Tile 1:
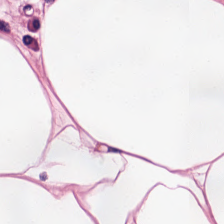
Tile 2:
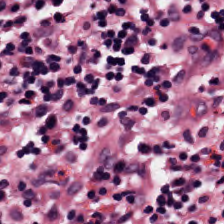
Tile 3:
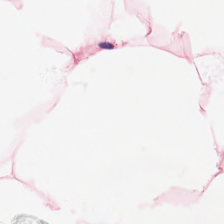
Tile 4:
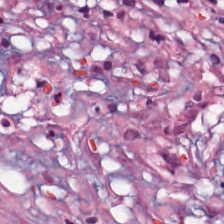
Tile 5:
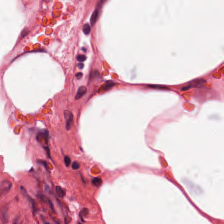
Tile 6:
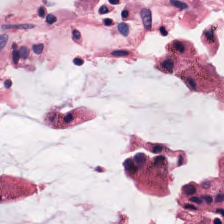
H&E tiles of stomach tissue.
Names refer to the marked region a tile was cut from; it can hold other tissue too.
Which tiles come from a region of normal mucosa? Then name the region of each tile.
None of them.
Tile 1: adipose tissue.
Tile 2: lymphocyte aggregate.
Tile 3: adipose tissue.
Tile 4: stroma.
Tile 5: adipose tissue.
Tile 6: mucus.